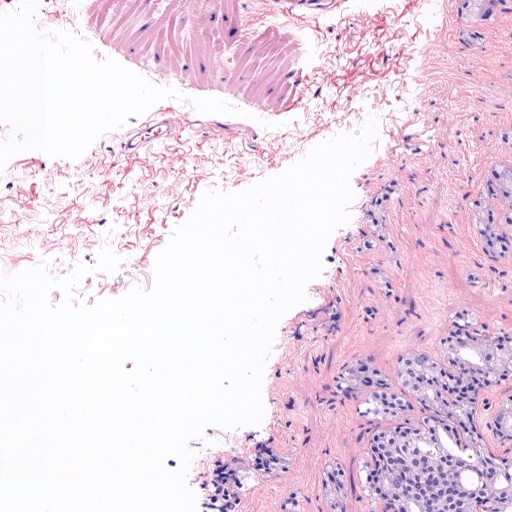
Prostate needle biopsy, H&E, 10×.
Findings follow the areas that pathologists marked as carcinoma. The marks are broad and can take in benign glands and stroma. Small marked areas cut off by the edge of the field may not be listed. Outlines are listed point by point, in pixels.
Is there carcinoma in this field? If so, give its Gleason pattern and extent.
Yes: adenocarcinoma, Gleason pattern 4.
Pattern 4 in about 15% of the tissue.
Pattern 4:
(477, 308) (448, 311) (452, 330) (437, 339) (441, 363) (419, 351) (396, 359) (396, 388) (424, 409) (392, 429) (371, 432) (366, 450) (353, 456) (369, 511) (511, 511) (511, 450) (503, 463) (494, 461) (473, 429) (480, 389) (511, 380) (511, 335) (485, 322)